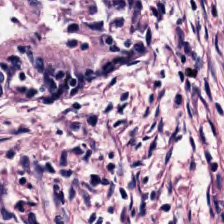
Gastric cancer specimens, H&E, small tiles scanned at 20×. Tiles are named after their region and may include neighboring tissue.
Tissue type: stroma.
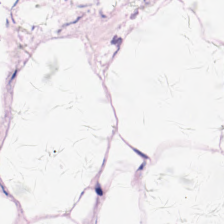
Tissue type: adipose tissue.
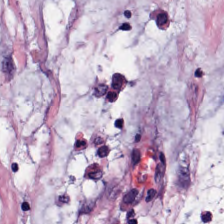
Tissue type: mucus.
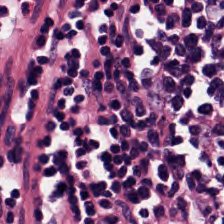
Tissue type: lymphocyte aggregate.
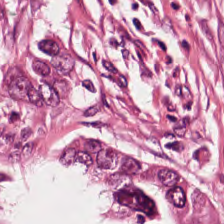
Tissue type: tumor epithelium.
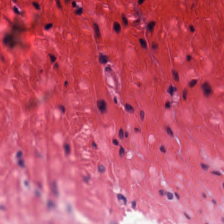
Tissue type: muscle.
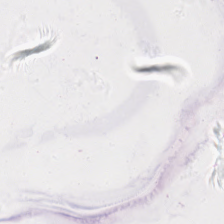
Tissue type: mucus.
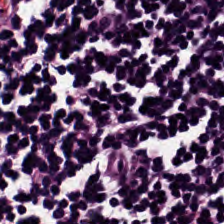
Tissue type: lymphocyte aggregate.